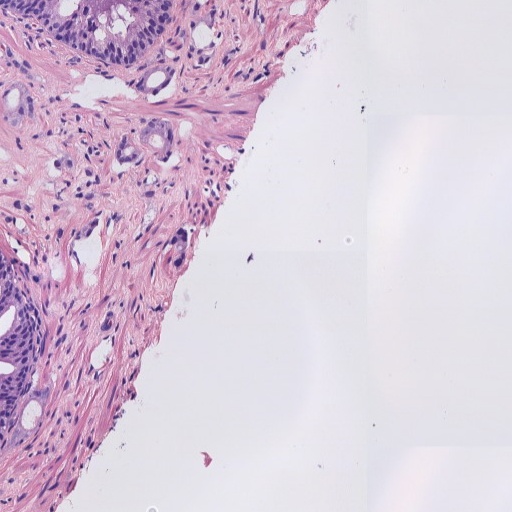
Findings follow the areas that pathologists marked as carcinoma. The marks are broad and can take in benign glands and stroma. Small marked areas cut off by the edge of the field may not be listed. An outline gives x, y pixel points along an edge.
Prostate biopsy, hematoxylin and eosin, 10×.
Adenocarcinoma of the prostate, Gleason pattern 3 in about 15% of the tissue.
Pattern 3:
236,0 208,0 187,17 177,30 173,45 164,45 148,57 132,79 132,99 139,123 120,133 115,144 90,165 80,159 80,146 60,147 45,122 45,100 29,94 22,84 0,90 0,133 7,139 29,138 32,145 48,155 50,161 42,177 45,190 57,190 64,199 109,199 126,184 153,179 171,167 183,152 187,125 174,108 183,100 193,77 212,71 229,42 235,25 232,8